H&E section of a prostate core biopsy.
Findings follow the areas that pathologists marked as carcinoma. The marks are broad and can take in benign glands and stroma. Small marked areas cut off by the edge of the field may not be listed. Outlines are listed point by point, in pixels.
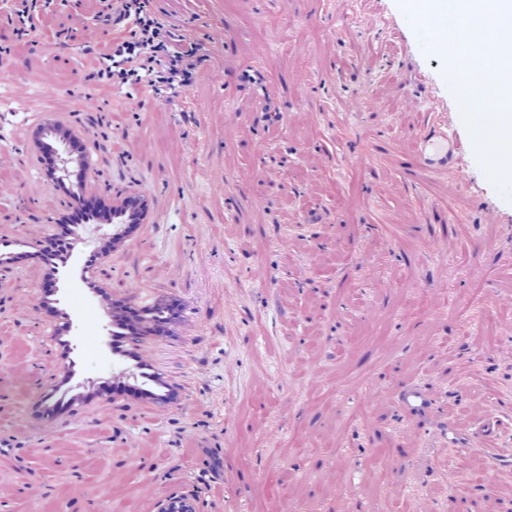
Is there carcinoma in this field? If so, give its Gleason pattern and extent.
Benign prostatic tissue; no carcinoma.